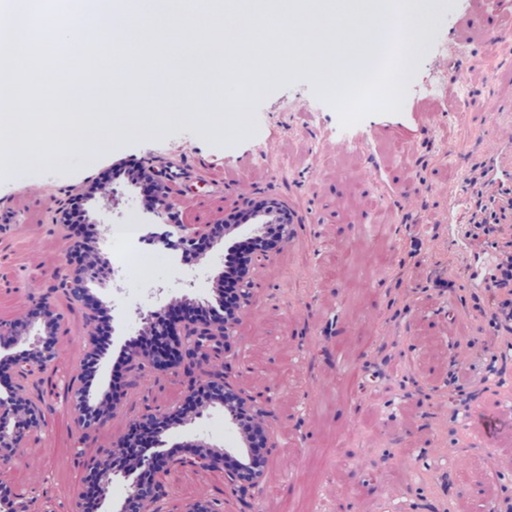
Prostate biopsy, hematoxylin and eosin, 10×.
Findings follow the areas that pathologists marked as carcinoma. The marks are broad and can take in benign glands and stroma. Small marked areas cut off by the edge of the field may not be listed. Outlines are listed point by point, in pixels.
No carcinoma. Benign prostate.